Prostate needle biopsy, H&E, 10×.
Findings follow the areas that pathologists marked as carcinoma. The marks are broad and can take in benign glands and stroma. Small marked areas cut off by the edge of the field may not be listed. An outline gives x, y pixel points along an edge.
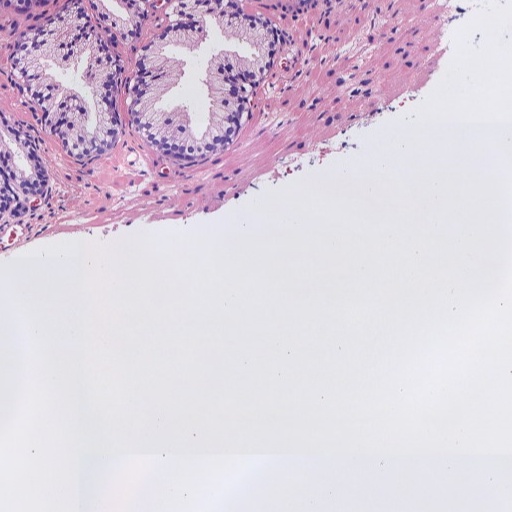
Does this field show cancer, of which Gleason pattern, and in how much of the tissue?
Benign prostatic tissue; no carcinoma.